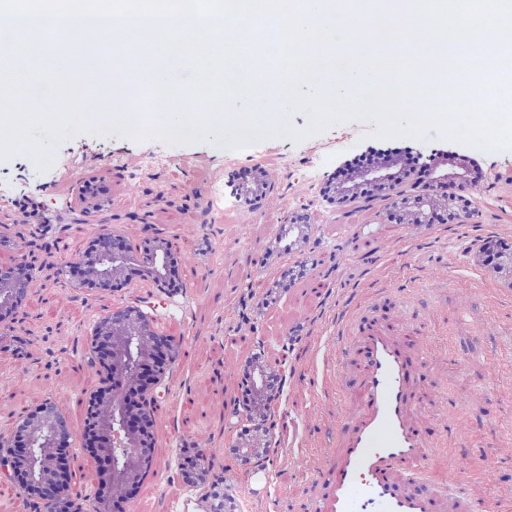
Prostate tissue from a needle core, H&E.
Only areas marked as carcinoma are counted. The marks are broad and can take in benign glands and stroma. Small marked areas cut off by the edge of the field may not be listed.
Diagnosis: adenocarcinoma
Gleason pattern 3: about 40% of the tissue